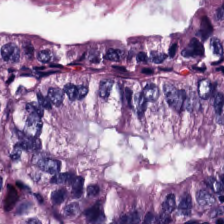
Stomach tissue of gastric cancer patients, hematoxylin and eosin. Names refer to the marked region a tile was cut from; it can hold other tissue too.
Tumor epithelium.
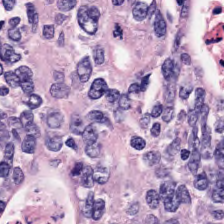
Tumor epithelium.
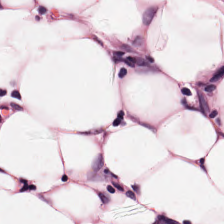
Adipose tissue.
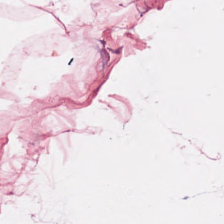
Mucus.